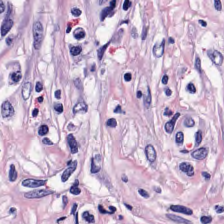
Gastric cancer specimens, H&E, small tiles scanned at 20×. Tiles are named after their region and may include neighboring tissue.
Tissue type: stroma.
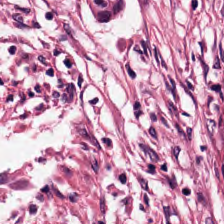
Tissue type: stroma.
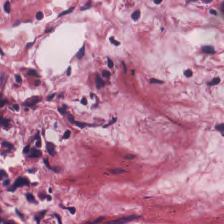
Tissue type: stroma.
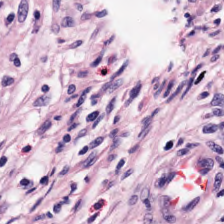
Tissue type: stroma.
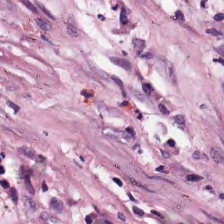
Tissue type: stroma.
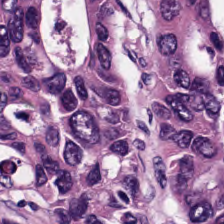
Tissue type: tumor epithelium.
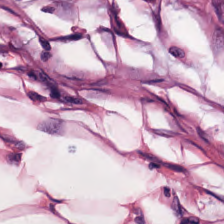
Tissue type: adipose tissue.
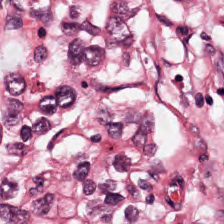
Tissue type: tumor epithelium.